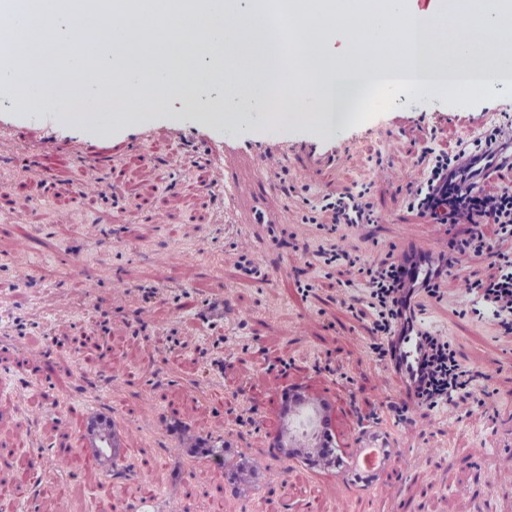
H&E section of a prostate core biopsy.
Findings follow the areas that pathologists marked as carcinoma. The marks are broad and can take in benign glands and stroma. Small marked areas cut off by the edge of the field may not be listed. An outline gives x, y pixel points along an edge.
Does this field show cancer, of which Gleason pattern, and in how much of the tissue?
Yes: prostatic adenocarcinoma, Gleason pattern 4.
Pattern 4 in about 5% of the tissue.
Pattern 4:
94,411 88,419 85,429 90,437 90,447 97,471 109,480 123,481 136,479 142,481 142,475 141,477 133,468 132,463 120,453 116,419 111,411 107,408
157,414 164,433 178,444 178,451 171,464 171,486 180,486 181,473 188,459 209,464 221,475 228,499 233,502 241,502 246,499 248,492 254,493 265,486 270,466 258,459 243,459 231,438 201,433 186,420 174,418 168,414
283,385 278,429 268,444 269,458 273,462 291,461 324,478 342,476 349,488 359,494 371,491 387,464 387,433 377,426 366,426 356,432 351,442 340,446 333,438 336,414 328,391 316,380